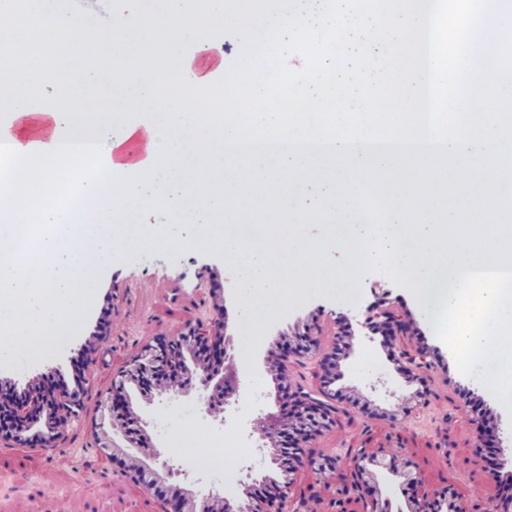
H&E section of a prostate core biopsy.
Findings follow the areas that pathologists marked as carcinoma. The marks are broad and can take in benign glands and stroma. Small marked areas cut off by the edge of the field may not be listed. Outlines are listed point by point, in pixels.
Benign prostatic tissue; no carcinoma.